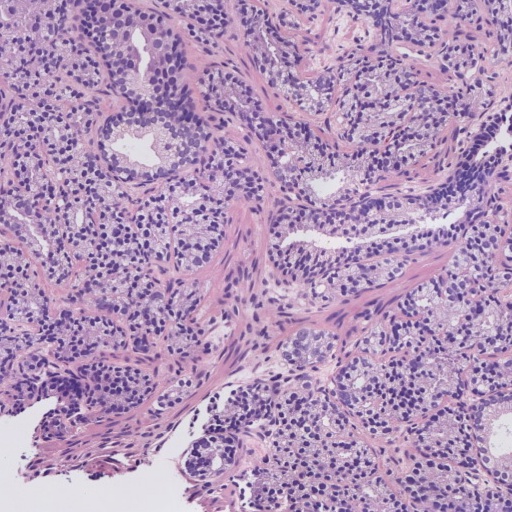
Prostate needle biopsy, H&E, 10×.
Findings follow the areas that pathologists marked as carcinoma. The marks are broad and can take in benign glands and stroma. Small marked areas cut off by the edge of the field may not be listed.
Adenocarcinoma of the prostate, Gleason pattern 4 in nearly all of the tissue.
No cribriform glands.